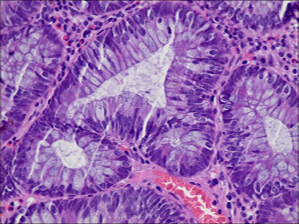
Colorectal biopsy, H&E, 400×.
Impression: low-grade intraepithelial neoplasia.